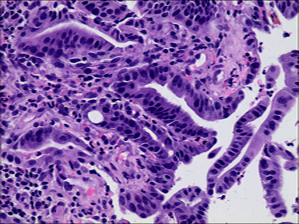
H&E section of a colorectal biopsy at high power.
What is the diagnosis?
Adenocarcinoma.